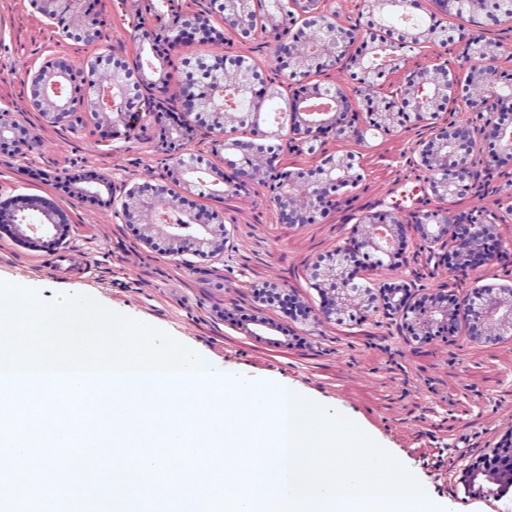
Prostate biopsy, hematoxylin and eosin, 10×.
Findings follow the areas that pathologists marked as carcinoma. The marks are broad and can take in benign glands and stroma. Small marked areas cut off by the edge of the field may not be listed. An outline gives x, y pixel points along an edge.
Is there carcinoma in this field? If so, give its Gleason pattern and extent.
Yes: adenocarcinoma of the prostate, Gleason pattern 3.
Pattern 3 in about 20% of the tissue.
Pattern 3:
(20, 67) (13, 92) (25, 123) (63, 145) (73, 165) (60, 179) (0, 188) (0, 241) (32, 258) (73, 253) (93, 223) (154, 266) (207, 274) (245, 263) (253, 197) (170, 104) (173, 62) (155, 34) (124, 32) (86, 54) (51, 48)